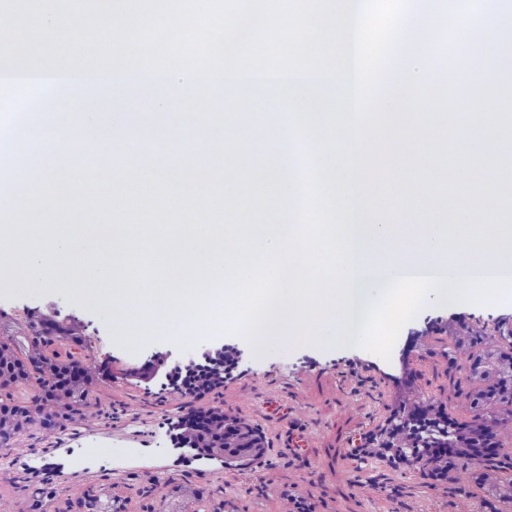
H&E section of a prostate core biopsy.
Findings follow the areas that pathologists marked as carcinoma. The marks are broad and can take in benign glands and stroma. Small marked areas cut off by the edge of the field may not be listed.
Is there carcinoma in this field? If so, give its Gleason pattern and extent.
Yes: adenocarcinoma of the prostate, Gleason patterns 5 and 4.
Pattern 5 in about 35% and pattern 4 in about 10% of the tissue.